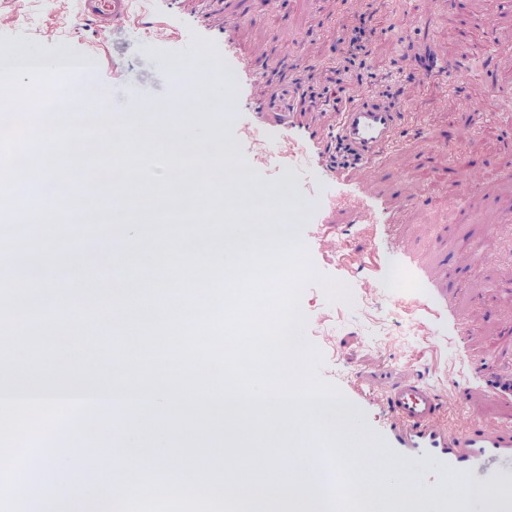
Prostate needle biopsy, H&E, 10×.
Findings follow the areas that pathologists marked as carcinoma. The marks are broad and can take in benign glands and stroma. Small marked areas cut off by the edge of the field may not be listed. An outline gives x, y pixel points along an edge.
No carcinoma. Benign prostate.